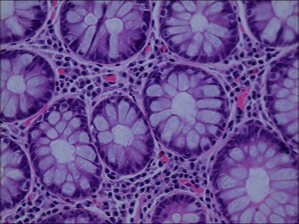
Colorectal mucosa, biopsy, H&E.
Findings: bland colorectal crypts without dysplasia.